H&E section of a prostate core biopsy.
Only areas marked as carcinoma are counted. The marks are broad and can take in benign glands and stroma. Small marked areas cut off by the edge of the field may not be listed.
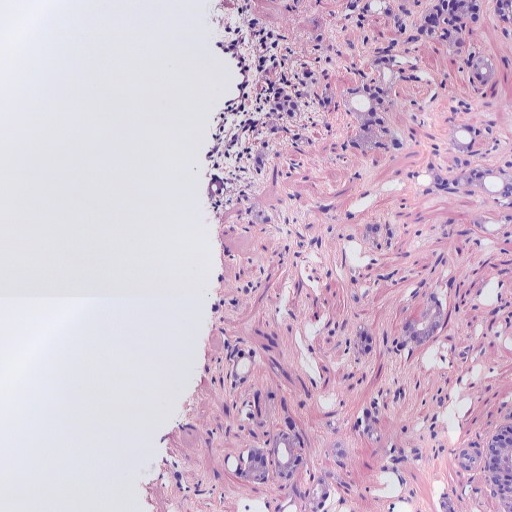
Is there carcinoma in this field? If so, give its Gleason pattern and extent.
Yes: adenocarcinoma, Gleason pattern 3.
Pattern 3 in about 50% of the tissue.